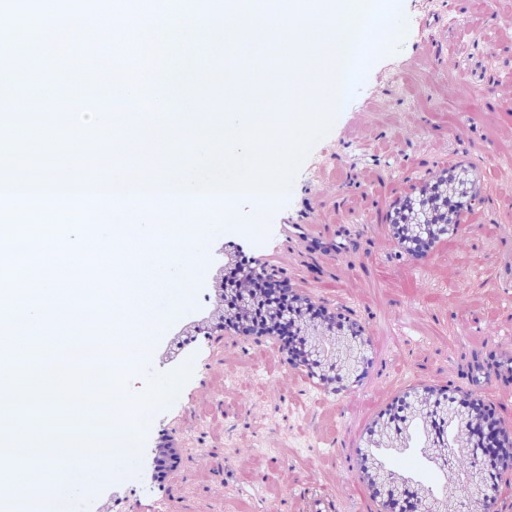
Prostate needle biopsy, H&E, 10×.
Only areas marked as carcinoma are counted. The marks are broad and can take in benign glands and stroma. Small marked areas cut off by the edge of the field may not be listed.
No carcinoma. Benign prostate.